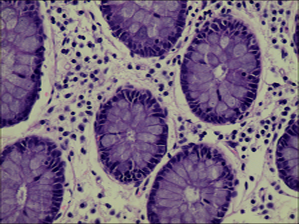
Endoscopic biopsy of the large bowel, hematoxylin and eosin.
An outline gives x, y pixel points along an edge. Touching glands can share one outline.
Findings: benign colorectal glands without dysplasia.
Crypts:
31,0 0,0 0,124 15,123 26,115 37,92 43,47 40,43 41,21
52,143 26,138 3,151 0,223 48,223 55,215 63,175 60,152
122,90 100,110 99,148 119,181 136,180 162,156 167,126 148,90
102,0 103,16 112,30 141,56 160,55 180,35 184,0
215,150 190,143 157,174 147,209 151,223 220,223 230,197 232,174
215,18 188,48 182,89 190,107 206,121 232,122 251,103 259,50 242,24
298,120 283,136 277,149 278,167 295,189 298,189